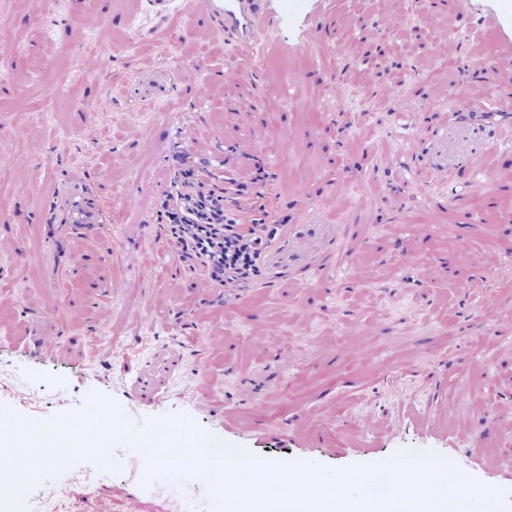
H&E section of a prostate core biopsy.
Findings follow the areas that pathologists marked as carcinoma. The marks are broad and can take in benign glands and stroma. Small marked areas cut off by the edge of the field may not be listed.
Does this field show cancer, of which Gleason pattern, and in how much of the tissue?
Benign prostatic tissue; no carcinoma.